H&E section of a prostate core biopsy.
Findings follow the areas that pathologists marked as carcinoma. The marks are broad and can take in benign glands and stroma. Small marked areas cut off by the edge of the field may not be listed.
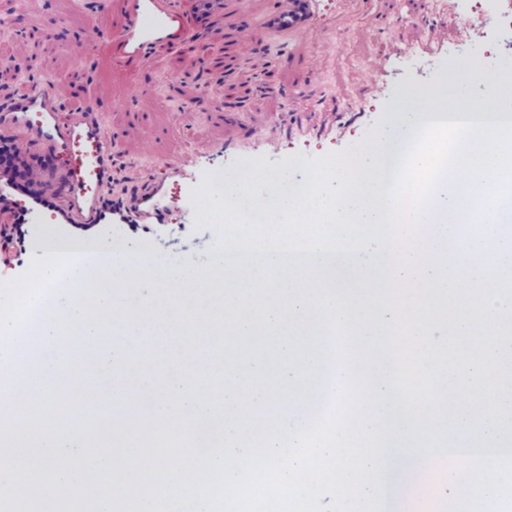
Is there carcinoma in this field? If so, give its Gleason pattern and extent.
No carcinoma. Benign prostate.